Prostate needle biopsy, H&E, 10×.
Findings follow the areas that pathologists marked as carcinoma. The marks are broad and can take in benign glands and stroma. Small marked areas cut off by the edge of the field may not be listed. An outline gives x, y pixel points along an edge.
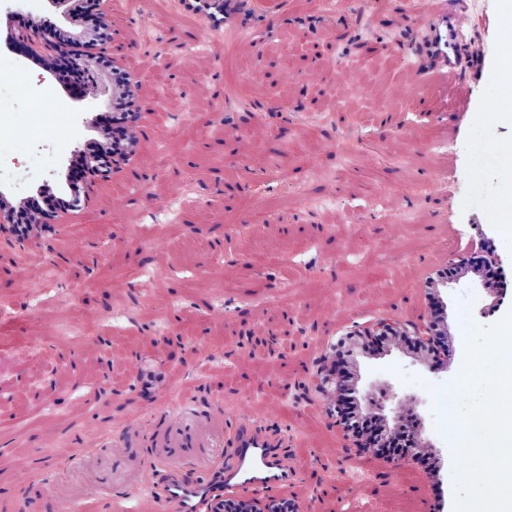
No carcinoma. Benign prostate.